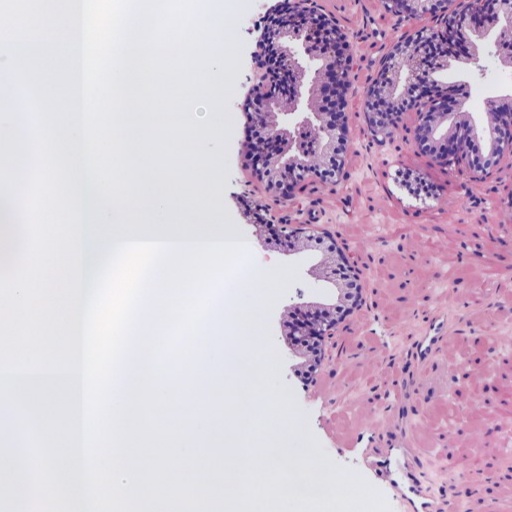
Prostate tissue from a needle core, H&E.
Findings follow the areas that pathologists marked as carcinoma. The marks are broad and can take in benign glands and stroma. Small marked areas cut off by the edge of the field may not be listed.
No carcinoma. Benign prostate.